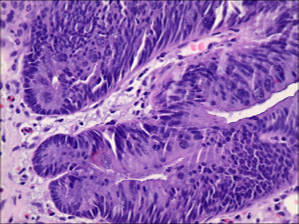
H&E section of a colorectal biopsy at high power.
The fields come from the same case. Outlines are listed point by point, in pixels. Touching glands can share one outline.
Epithelium in the picture above:
31,22 24,103 48,114 109,95 180,41 264,26 248,43 162,69 151,117 39,145 34,169 66,173 49,190 74,223 204,223 298,182 298,90 230,123 207,111 247,108 298,78 298,0 53,0
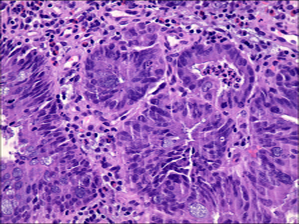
Epithelium in the picture above:
0,29 0,108 19,127 16,159 0,159 0,223 75,213 96,194 95,171 62,125 47,57
87,52 81,86 92,106 135,109 123,161 150,223 298,223 297,67 278,69 269,88 232,42 151,22
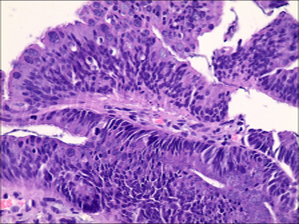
Epithelium in the picture above:
0,70 1,120 87,138 0,135 0,177 122,223 298,223 298,135 280,132 273,151 270,131 227,115 240,87 298,104 298,67 283,67 298,58 289,14 235,52 215,50 214,84 186,58 223,0 89,0 79,21 47,29
253,0 266,14 270,14 275,7 286,4 288,0
The findings are those of high-grade dysplasia (intraepithelial neoplasia).